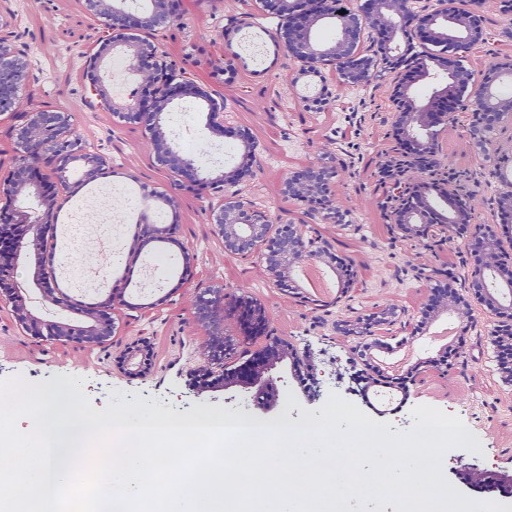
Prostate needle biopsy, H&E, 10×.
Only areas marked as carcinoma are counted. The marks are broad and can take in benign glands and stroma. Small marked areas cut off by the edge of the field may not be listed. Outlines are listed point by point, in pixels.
Adenocarcinoma of the prostate, Gleason pattern 3 in nearly all of the tissue.
Pattern 3:
0,0 0,366 341,390 405,428 431,400 511,467 511,0